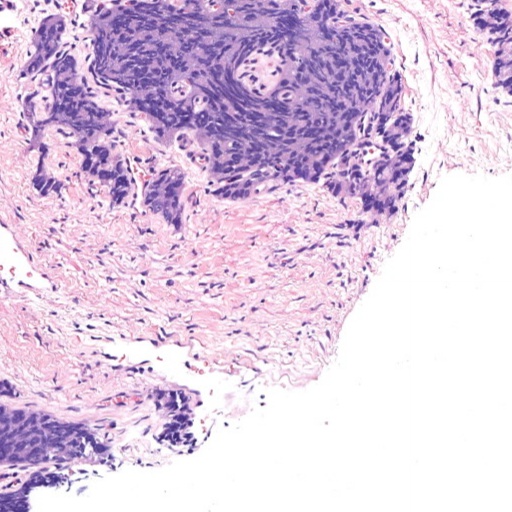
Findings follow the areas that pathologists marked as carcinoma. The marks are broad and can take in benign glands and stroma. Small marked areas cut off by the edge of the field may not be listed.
Prostate biopsy, hematoxylin and eosin, 10×.
Diagnosis: adenocarcinoma of the prostate
Gleason pattern 5: about 45% of the tissue